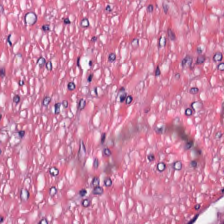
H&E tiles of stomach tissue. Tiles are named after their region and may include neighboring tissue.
Muscle.
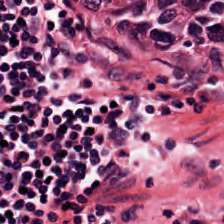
Lymphocyte aggregate.
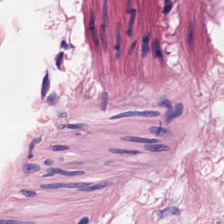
Muscle.
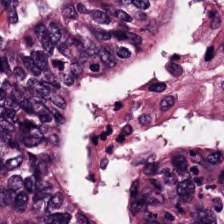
Tumor epithelium.
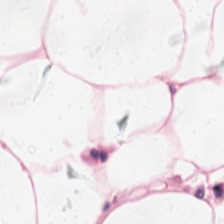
Adipose tissue.
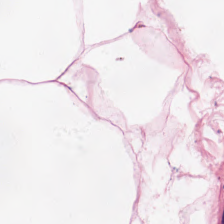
Adipose tissue.